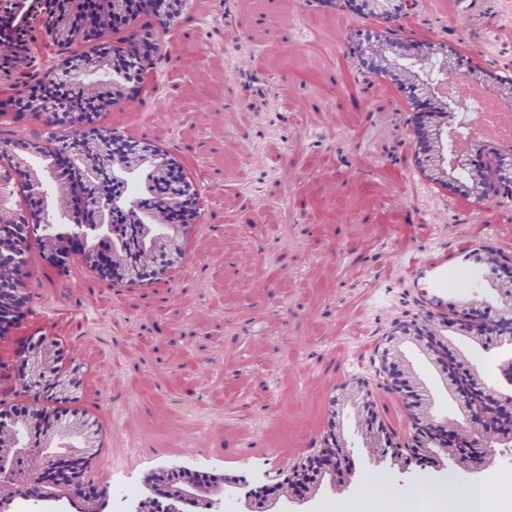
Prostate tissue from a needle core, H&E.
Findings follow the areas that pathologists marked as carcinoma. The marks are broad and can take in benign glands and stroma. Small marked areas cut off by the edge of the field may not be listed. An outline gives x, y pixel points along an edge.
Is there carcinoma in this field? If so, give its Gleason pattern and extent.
Yes: adenocarcinoma, Gleason pattern 4.
Pattern 4 in about 5% of the tissue.
No cribriform glands.
Pattern 4:
354,26 339,45 360,74 403,100 409,112 405,134 420,180 465,204 484,206 491,198 488,170 494,157 499,196 511,206 511,78 440,36 396,34 367,21